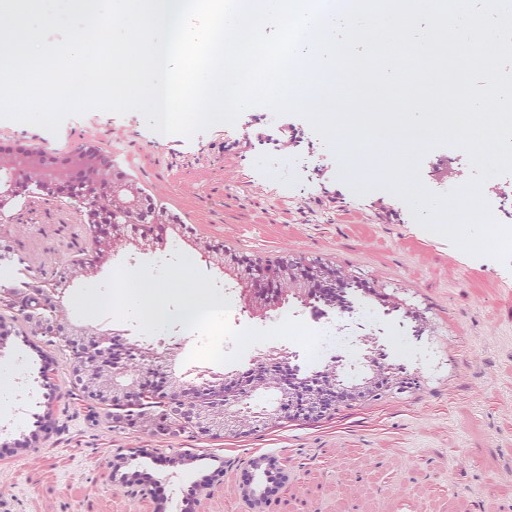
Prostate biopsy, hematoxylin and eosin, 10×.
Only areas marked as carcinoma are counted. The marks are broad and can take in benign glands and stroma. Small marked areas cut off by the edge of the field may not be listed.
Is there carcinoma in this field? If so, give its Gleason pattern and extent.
Yes: adenocarcinoma of the prostate, Gleason pattern 4.
Pattern 4 in about 50% of the tissue.
There is a cribriform component.